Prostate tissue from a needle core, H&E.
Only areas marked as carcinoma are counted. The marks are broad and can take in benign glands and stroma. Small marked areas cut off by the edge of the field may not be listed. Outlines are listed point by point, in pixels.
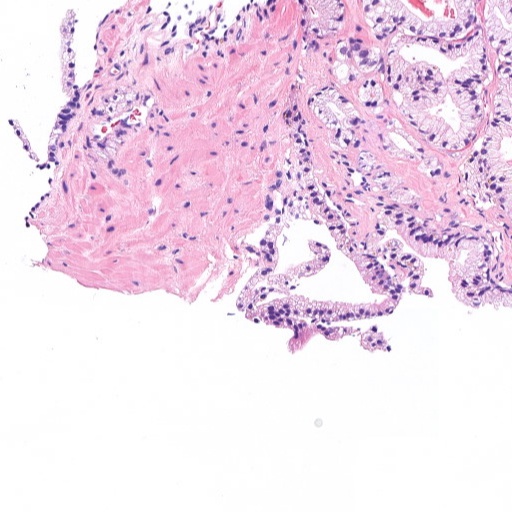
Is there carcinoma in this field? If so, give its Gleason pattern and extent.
Yes: prostatic adenocarcinoma, Gleason pattern 3.
Pattern 3 in about 25% of the tissue.
Pattern 3:
290,0 323,66 308,115 329,145 362,142 383,124 409,129 444,157 469,207 502,221 511,238 511,34 496,33 511,0